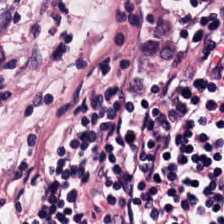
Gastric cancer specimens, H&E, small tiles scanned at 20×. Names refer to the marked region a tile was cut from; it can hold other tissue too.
Tissue class: lymphocyte aggregate.